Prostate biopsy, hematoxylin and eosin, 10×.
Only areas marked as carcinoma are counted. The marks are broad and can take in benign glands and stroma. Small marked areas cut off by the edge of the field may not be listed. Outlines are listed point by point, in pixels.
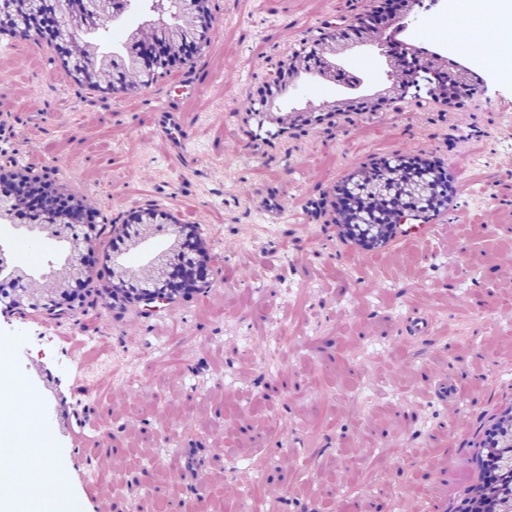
Benign prostatic tissue; no carcinoma.